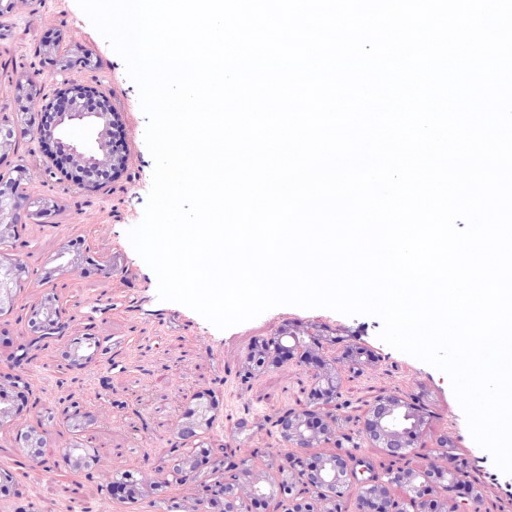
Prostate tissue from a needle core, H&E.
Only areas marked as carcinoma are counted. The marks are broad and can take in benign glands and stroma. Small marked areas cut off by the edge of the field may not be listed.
Adenocarcinoma, Gleason pattern 4 in about 50% and pattern 3 in about 15% of the tissue.
No cribriform glands.